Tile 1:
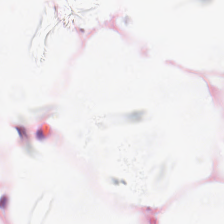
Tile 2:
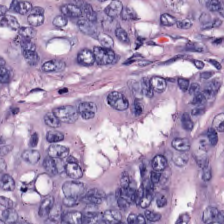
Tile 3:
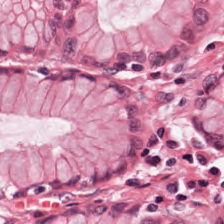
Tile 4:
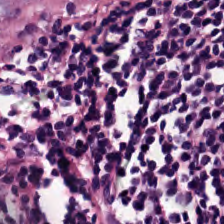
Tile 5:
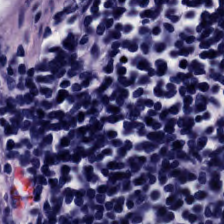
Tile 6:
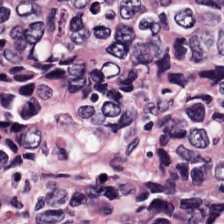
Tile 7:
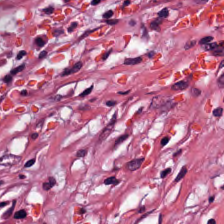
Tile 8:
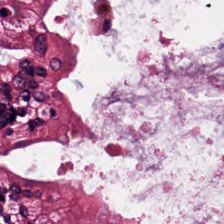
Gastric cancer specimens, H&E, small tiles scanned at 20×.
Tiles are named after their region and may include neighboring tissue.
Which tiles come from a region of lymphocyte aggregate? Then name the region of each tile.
Tiles 4 and 5.
Tile 1: adipose tissue.
Tile 2: tumor epithelium.
Tile 3: normal mucosa.
Tile 4: lymphocyte aggregate.
Tile 5: lymphocyte aggregate.
Tile 6: tumor epithelium.
Tile 7: stroma.
Tile 8: mucus.